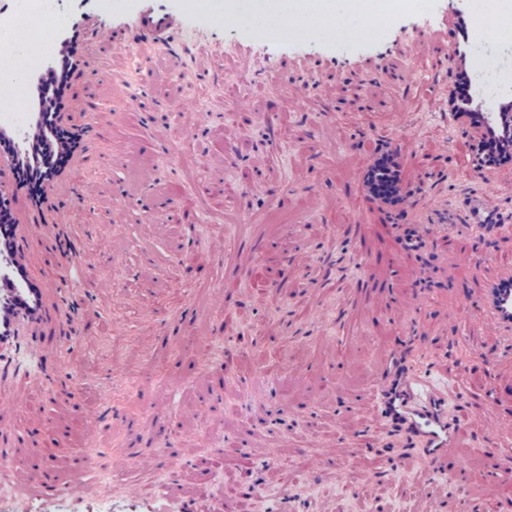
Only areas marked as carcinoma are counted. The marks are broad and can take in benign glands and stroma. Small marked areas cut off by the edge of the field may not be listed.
Prostate biopsy, hematoxylin and eosin, 10×.
No carcinoma. Benign prostate.